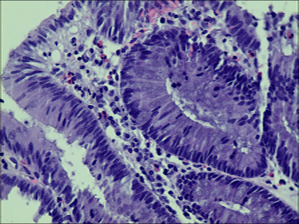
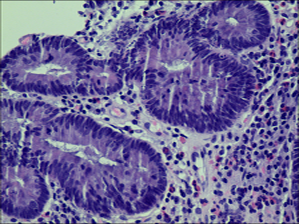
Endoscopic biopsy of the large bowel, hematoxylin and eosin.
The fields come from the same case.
Impression: low-grade intraepithelial neoplasia.